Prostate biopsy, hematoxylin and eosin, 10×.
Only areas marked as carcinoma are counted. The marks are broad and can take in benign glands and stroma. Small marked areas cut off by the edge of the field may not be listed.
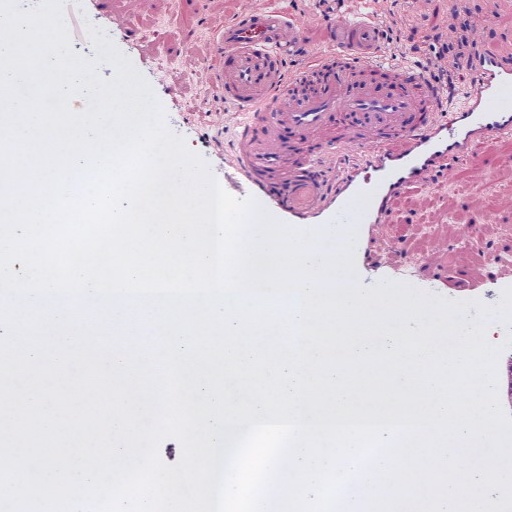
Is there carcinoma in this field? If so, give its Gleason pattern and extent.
Benign prostatic tissue; no carcinoma.